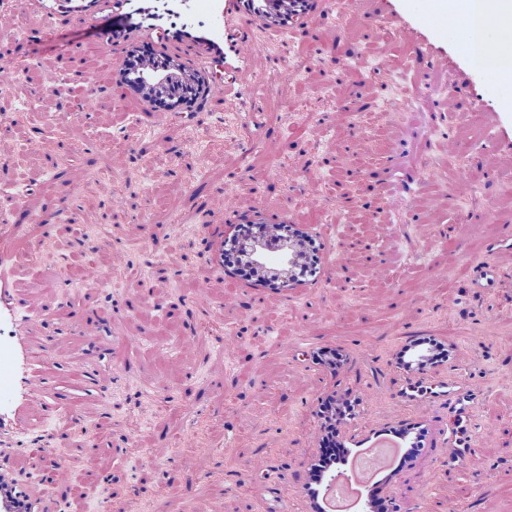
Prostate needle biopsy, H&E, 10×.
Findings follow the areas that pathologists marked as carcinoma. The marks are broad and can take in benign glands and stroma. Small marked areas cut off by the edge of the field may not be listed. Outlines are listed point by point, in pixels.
No carcinoma. Benign prostate.